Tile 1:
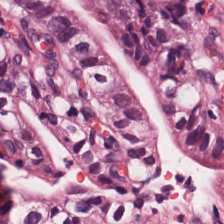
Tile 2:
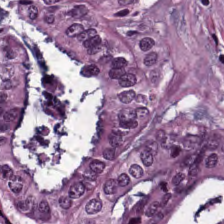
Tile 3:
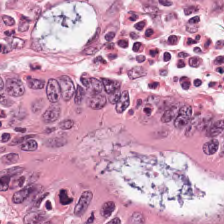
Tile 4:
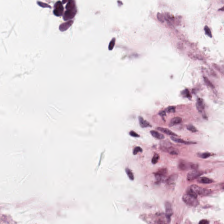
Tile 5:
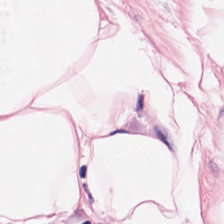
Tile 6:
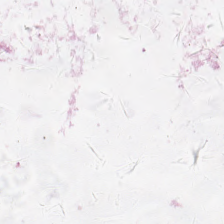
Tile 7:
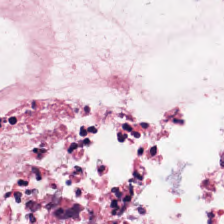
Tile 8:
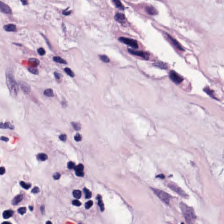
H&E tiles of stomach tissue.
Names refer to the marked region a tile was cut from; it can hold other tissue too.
Tile 1: tumor epithelium.
Tile 2: tumor epithelium.
Tile 3: tumor epithelium.
Tile 4: mucus.
Tile 5: adipose tissue.
Tile 6: mucus.
Tile 7: mucus.
Tile 8: stroma.